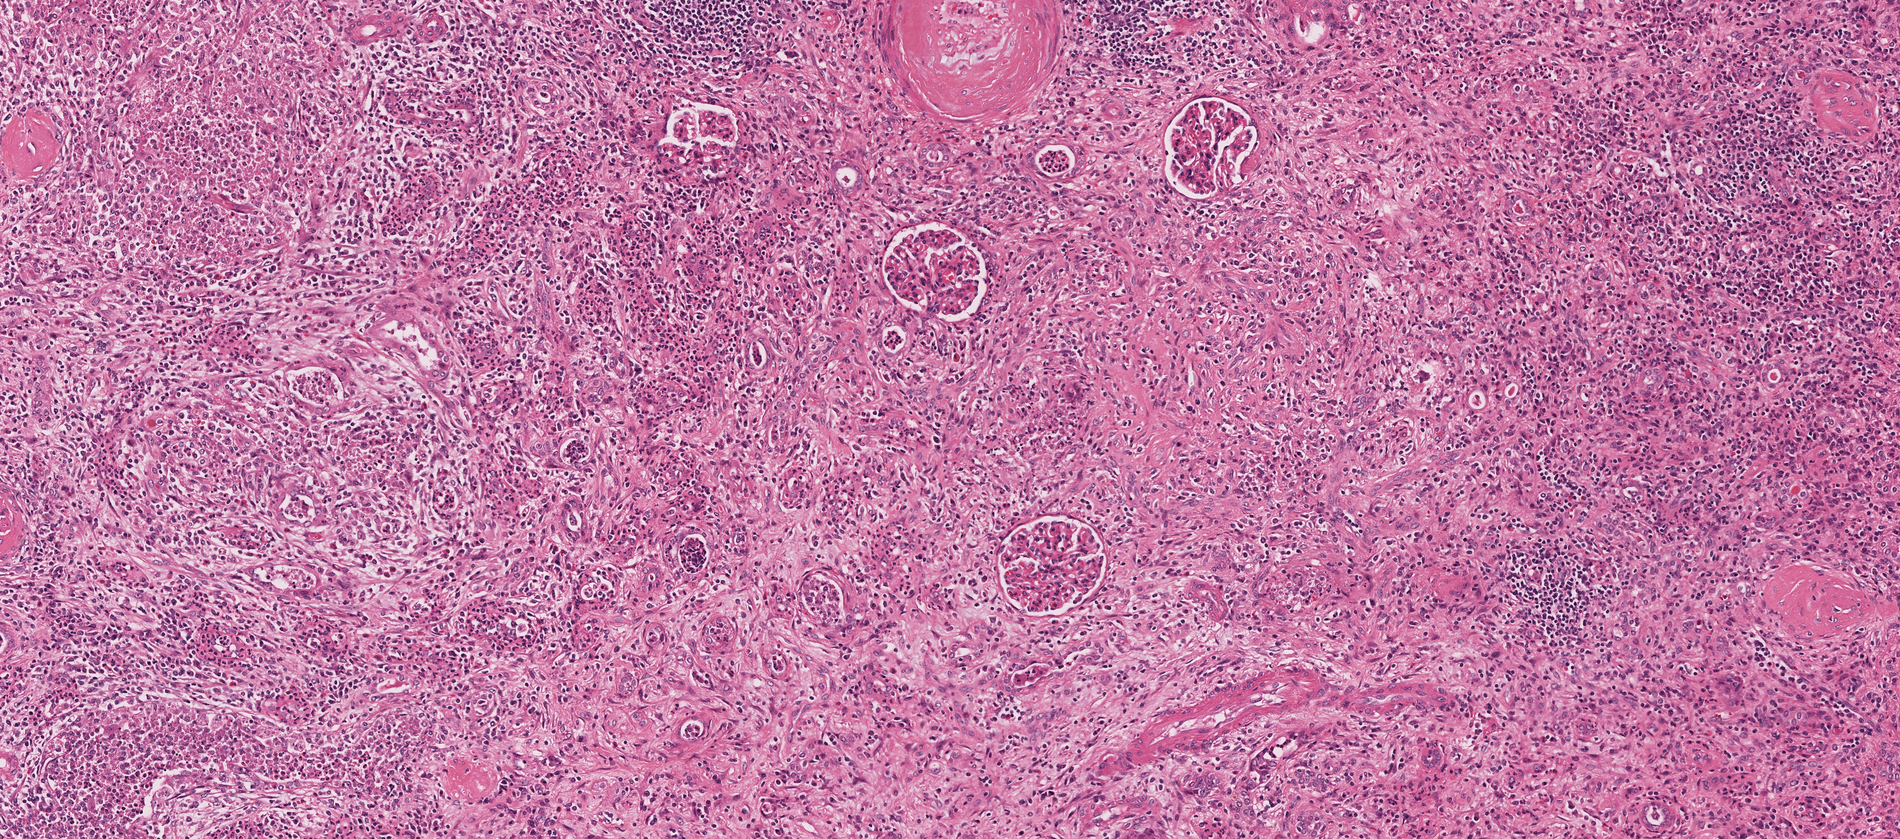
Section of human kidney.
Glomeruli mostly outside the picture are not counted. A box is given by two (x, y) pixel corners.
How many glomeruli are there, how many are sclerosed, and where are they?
8 glomeruli: 5 non-sclerosed and 3 sclerotic, so 38% are sclerotic.
Non-sclerosed:
- (287, 361)-(349, 418)
- (652, 95)-(742, 167)
- (876, 219)-(992, 329)
- (990, 509)-(1113, 619)
- (1158, 88)-(1267, 204)
Sclerotic:
- (0, 108)-(66, 177)
- (1763, 564)-(1879, 646)
- (1809, 73)-(1878, 147)